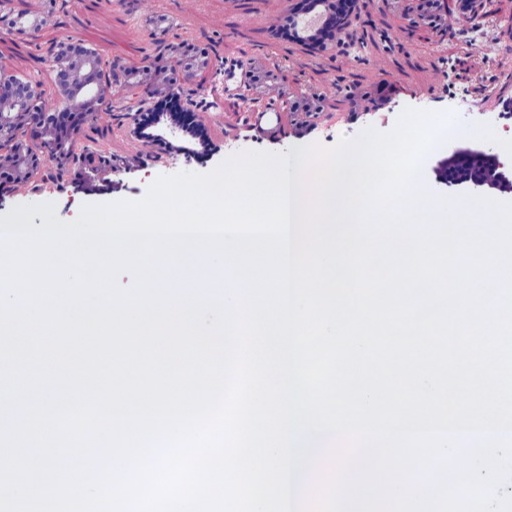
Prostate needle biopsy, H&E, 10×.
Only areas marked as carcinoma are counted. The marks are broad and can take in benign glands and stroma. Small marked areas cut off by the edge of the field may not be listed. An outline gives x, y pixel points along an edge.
Prostatic adenocarcinoma, Gleason pattern 4 in about 70% of the tissue.
No cribriform glands.
Pattern 4:
0,198 193,143 360,32 511,46 511,0 0,0